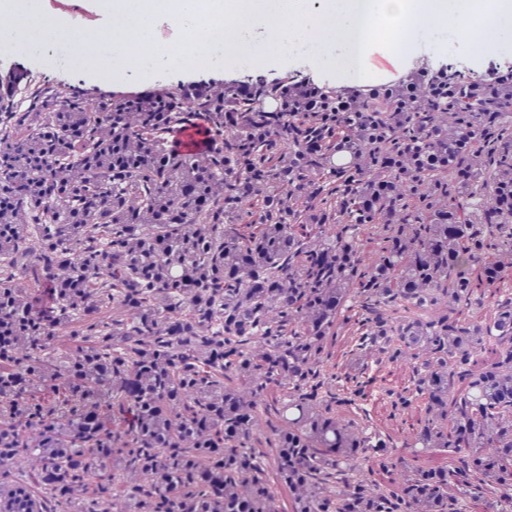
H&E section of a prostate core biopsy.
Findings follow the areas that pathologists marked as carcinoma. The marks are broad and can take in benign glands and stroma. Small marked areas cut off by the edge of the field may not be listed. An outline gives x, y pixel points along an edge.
Adenocarcinoma of the prostate, Gleason pattern 5 in nearly all of the tissue.
Pattern 5:
(0, 90) (0, 511) (511, 511) (511, 107) (164, 116)